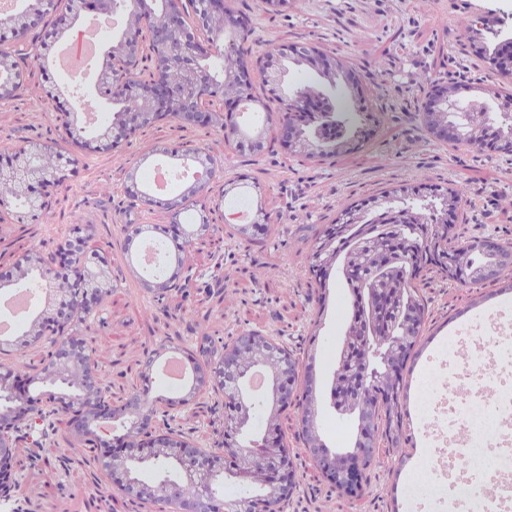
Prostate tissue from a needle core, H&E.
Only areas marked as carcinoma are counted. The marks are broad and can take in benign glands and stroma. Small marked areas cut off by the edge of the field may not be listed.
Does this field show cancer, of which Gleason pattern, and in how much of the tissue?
Yes: prostatic adenocarcinoma, Gleason patterns 4 and 3.
Pattern 4 in about 45% and pattern 3 in about 25% of the tissue.
No cribriform glands.